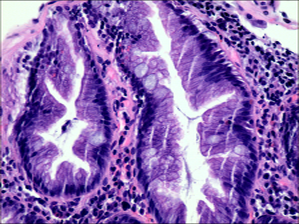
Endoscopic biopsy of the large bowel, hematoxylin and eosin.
The findings are those of a serrated adenoma.